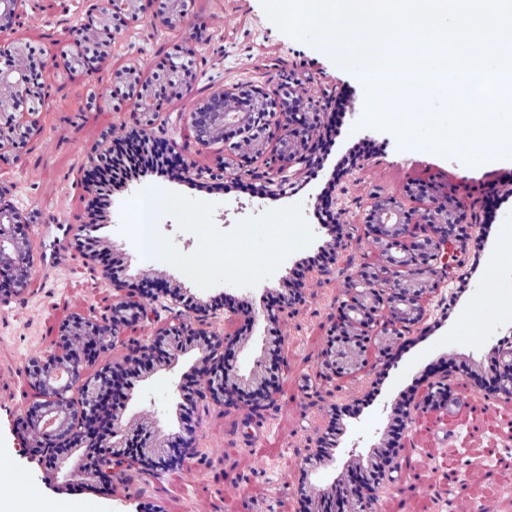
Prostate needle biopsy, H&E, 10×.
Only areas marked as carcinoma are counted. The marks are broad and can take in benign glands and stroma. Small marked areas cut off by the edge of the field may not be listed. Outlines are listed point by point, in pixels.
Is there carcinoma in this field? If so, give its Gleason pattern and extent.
Yes: adenocarcinoma, Gleason patterns 4 and 3.
Pattern 4 in about 15% and pattern 3 in under 5% of the tissue.
Pattern 4:
195,0 83,0 72,10 64,0 0,0 0,293 9,305 0,302 20,323 38,312 44,227 20,175 97,125 157,125 182,111 205,73
Pattern 3:
422,303 407,298 403,294 394,293 393,295 392,293 387,301 387,313 383,322 376,320 362,304 353,300 343,300 338,304 336,311 344,327 371,334 374,341 374,357 376,360 383,361 397,351 403,334 423,321 426,310
375,203 366,214 364,224 368,232 377,236 383,244 379,250 380,259 386,267 403,269 415,266 414,254 403,240 412,230 407,210 395,200 381,200